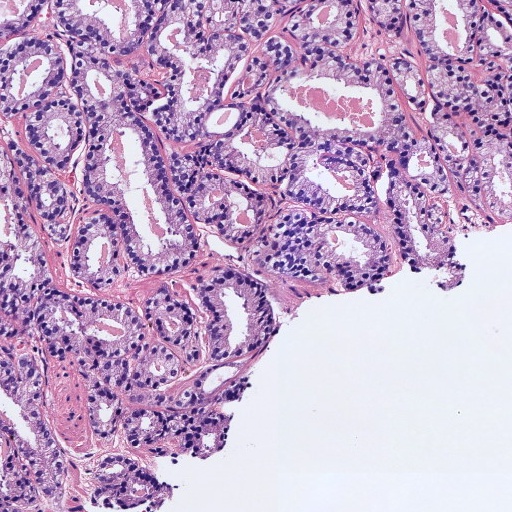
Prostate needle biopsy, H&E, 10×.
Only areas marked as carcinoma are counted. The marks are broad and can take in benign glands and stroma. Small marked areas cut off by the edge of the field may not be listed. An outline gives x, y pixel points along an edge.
Adenocarcinoma of the prostate, Gleason pattern 3 in nearly all of the tissue.
Pattern 3:
0,511 146,511 177,482 161,465 229,440 306,303 434,284 511,227 511,0 0,0